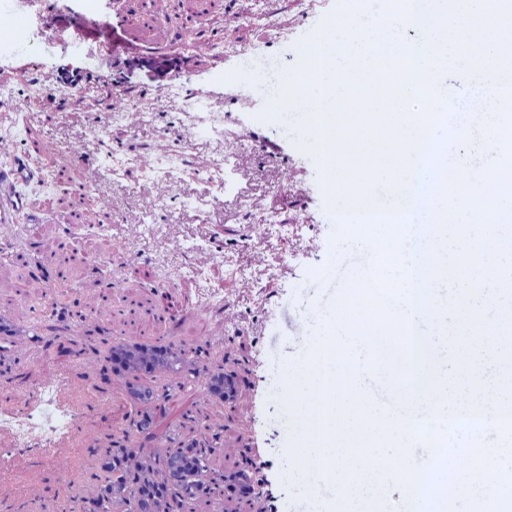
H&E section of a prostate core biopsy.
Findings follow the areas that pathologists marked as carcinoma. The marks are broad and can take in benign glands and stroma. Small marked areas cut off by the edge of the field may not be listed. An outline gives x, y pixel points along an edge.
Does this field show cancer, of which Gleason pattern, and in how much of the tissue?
Yes: adenocarcinoma, Gleason pattern 4.
Pattern 4 in about 15% of the tissue.
Pattern 4:
125,344 114,459 81,511 273,511 246,380 178,341